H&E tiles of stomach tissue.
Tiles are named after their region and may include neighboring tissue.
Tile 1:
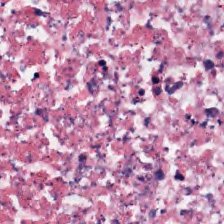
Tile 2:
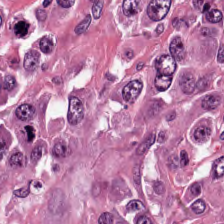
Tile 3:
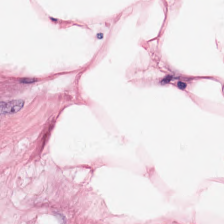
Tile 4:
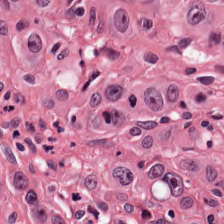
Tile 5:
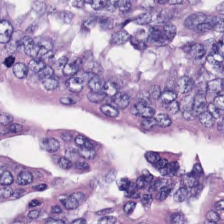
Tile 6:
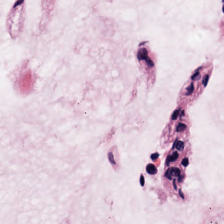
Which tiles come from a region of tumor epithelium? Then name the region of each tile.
Tiles 2, 4 and 5.
Tile 1: debris.
Tile 2: tumor epithelium.
Tile 3: adipose tissue.
Tile 4: tumor epithelium.
Tile 5: tumor epithelium.
Tile 6: mucus.